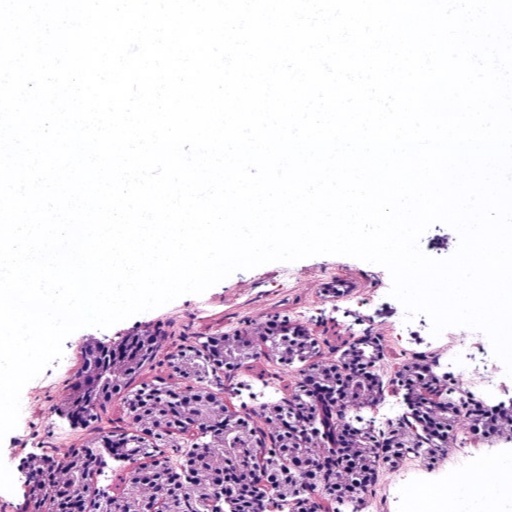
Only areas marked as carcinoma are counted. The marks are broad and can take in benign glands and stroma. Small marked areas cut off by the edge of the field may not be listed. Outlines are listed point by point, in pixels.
Prostate needle biopsy, H&E, 10×.
Diagnosis: prostatic adenocarcinoma
Gleason pattern 4: about 85% of the tissue
Cribriform pattern: absent.
Pattern 4:
(500, 385) (422, 316) (399, 328) (386, 280) (315, 260) (105, 385) (0, 511) (374, 511) (479, 434)